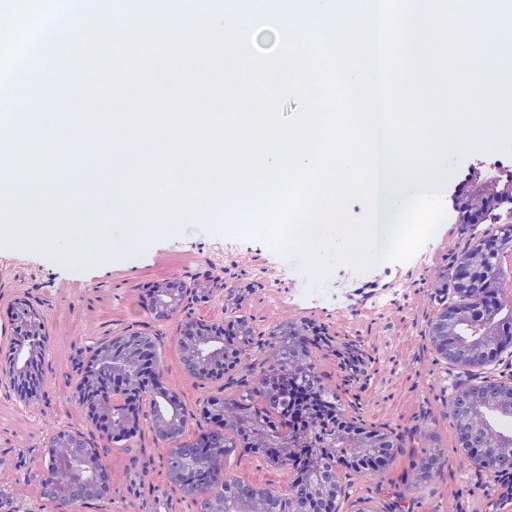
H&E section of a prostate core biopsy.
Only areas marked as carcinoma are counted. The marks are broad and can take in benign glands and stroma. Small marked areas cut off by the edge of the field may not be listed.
Adenocarcinoma of the prostate, Gleason pattern 3 in about 75% of the tissue.